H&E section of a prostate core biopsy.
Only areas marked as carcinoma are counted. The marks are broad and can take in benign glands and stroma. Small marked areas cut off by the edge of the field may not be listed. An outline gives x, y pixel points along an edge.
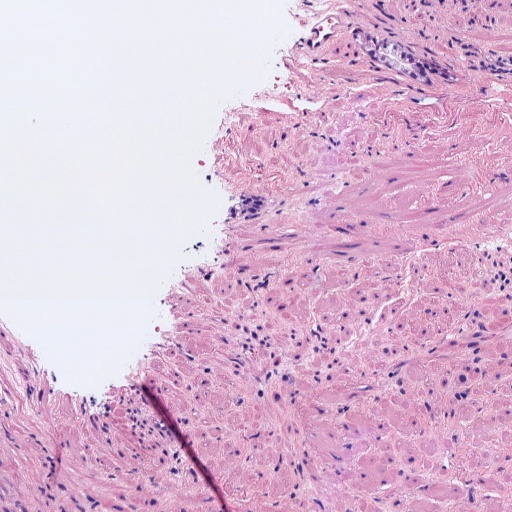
No carcinoma. Benign prostate.